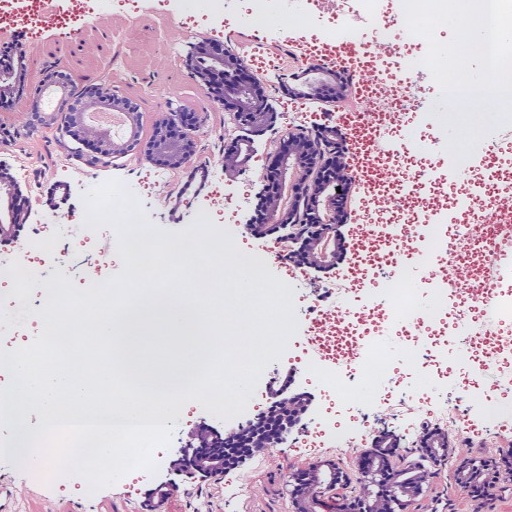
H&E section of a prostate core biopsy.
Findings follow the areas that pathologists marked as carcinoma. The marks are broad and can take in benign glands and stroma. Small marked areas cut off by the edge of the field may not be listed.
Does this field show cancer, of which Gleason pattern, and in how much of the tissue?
Yes: adenocarcinoma of the prostate, Gleason pattern 3.
Pattern 3 in about 65% of the tissue.